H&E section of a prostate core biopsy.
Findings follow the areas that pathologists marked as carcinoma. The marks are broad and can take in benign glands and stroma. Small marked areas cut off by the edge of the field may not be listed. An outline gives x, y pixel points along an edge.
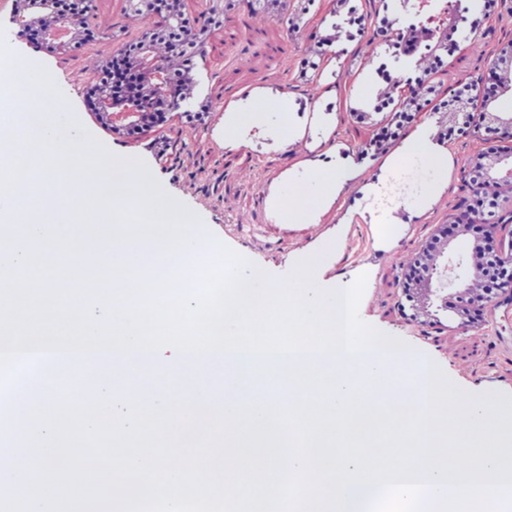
Prostatic adenocarcinoma, Gleason pattern 3 in about 15% and pattern 4 in about 15% of the tissue.
Pattern 3:
511,40 493,63 477,107 473,134 487,149 464,167 468,206 424,230 394,278 398,320 423,336 488,330 493,306 511,290 511,114 498,112 498,101 511,97
Pattern 4:
15,0 16,33 27,43 60,59 94,45 93,0
83,109 110,132 142,135 163,124 194,85 193,54 229,10 244,7 283,34 296,34 319,13 322,0 125,0 126,21 154,22 90,86